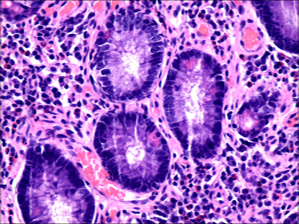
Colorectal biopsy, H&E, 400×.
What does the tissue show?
Low-grade dysplasia (intraepithelial neoplasia).